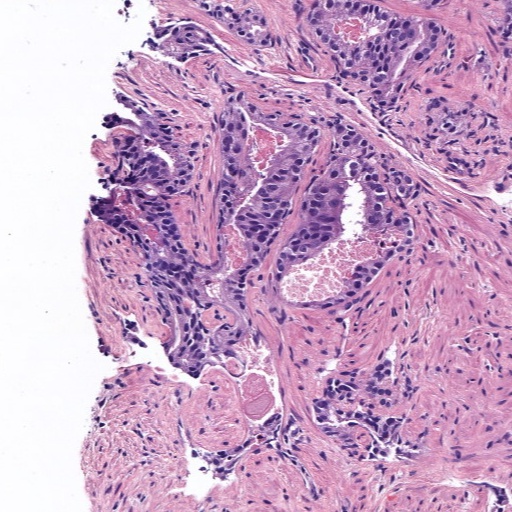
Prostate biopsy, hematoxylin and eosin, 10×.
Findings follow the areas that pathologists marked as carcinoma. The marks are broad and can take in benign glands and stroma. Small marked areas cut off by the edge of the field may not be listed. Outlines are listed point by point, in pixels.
Adenocarcinoma of the prostate, Gleason pattern 4 in about 5% of the tissue.
No cribriform glands.
Pattern 4:
299,32 357,99 396,118 446,42 458,0 307,0